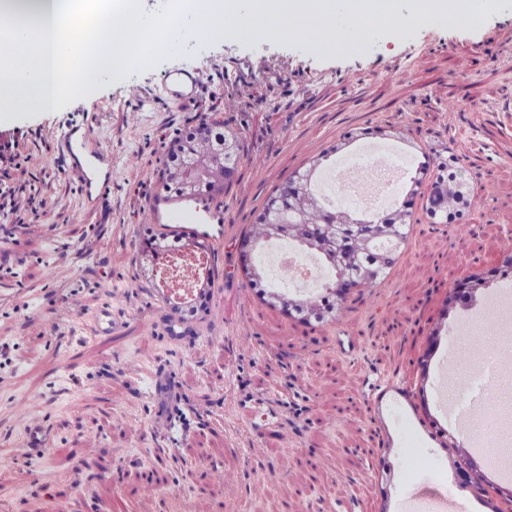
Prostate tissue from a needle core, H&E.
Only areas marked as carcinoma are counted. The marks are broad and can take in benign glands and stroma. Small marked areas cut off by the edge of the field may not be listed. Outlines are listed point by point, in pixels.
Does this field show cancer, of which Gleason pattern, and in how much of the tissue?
Yes: adenocarcinoma, Gleason patterns 4 and 3.
Pattern 4 in about 20% and pattern 3 in about 10% of the tissue.
Cribriform glands are present.
Pattern 4:
(152, 218) (153, 228) (142, 230) (136, 247) (137, 273) (158, 298) (158, 324) (164, 336) (181, 344) (179, 351) (203, 337) (194, 325) (206, 320) (218, 280) (218, 250) (214, 240) (203, 233) (169, 231)
(230, 122) (200, 123) (181, 132) (172, 142) (153, 187) (150, 211) (167, 201) (184, 198) (208, 200) (225, 185) (235, 181) (245, 163) (247, 149) (235, 136) (235, 128)
(177, 355) (173, 355) (168, 362) (158, 363) (157, 366) (155, 367) (151, 386) (152, 418) (155, 423) (163, 430) (166, 430) (172, 424) (172, 420) (175, 413) (174, 369)
(417, 135) (362, 125) (293, 165) (234, 240) (246, 290) (275, 316) (316, 331) (342, 314) (355, 287) (385, 287) (406, 252) (423, 182) (432, 172) (428, 147)
(429, 132) (429, 144) (437, 162) (432, 178) (429, 220) (440, 227) (453, 227) (468, 221) (469, 212) (479, 193) (480, 183) (473, 167) (464, 156) (445, 139)
Pattern 3:
(511, 250) (453, 288) (429, 335) (415, 388) (399, 383) (379, 387) (387, 440) (378, 475) (378, 511) (393, 511) (398, 488) (397, 441) (386, 416) (387, 399) (403, 402) (425, 436) (425, 452) (442, 457) (448, 470) (447, 485) (425, 477) (402, 497) (406, 505) (423, 511) (511, 511)